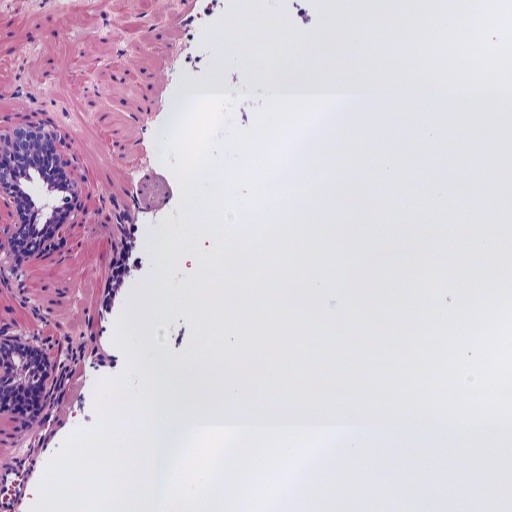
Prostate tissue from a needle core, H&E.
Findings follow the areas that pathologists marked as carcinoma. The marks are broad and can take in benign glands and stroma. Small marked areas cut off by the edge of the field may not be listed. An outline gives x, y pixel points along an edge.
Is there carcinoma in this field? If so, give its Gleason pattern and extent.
Benign prostatic tissue; no carcinoma.